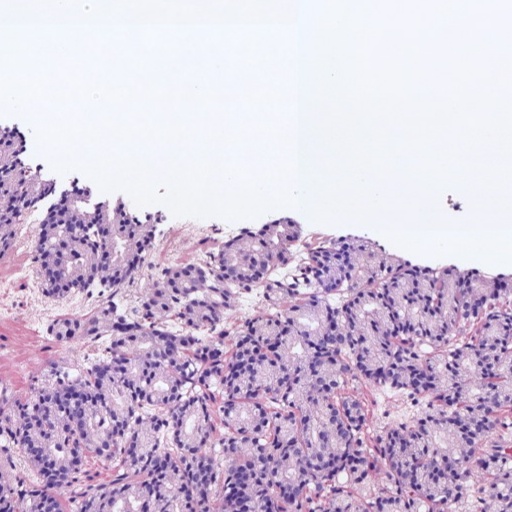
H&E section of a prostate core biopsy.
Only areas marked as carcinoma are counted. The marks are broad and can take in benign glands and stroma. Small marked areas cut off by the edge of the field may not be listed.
Adenocarcinoma, Gleason pattern 4 in nearly all of the tissue.
No cribriform glands.